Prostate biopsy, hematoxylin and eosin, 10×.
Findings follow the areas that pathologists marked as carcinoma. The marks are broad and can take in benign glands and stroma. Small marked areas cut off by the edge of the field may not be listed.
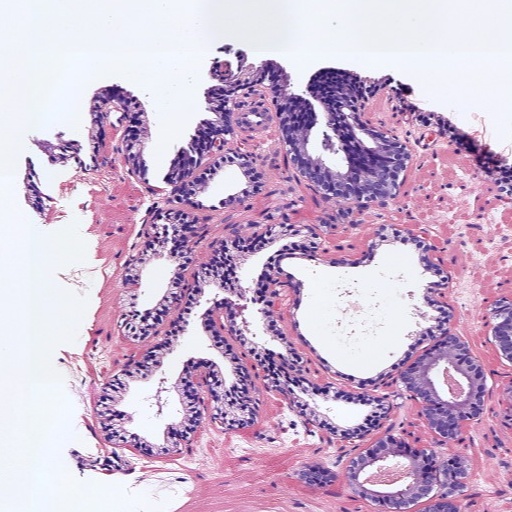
Diagnosis: prostatic adenocarcinoma
Gleason pattern 3: about 15% of the tissue